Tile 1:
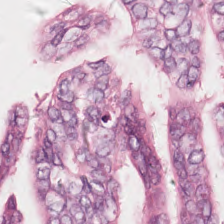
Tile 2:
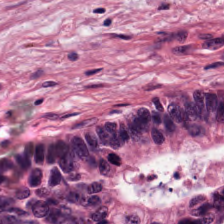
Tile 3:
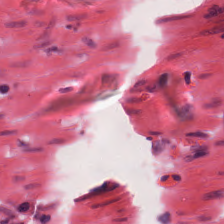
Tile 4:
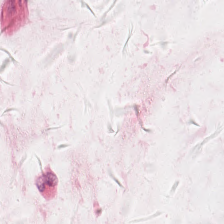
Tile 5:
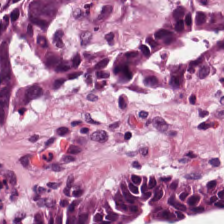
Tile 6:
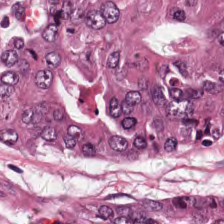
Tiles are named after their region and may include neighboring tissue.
H&E tiles of stomach tissue.
Tile 1: tumor epithelium.
Tile 2: tumor epithelium.
Tile 3: muscle.
Tile 4: mucus.
Tile 5: tumor epithelium.
Tile 6: tumor epithelium.